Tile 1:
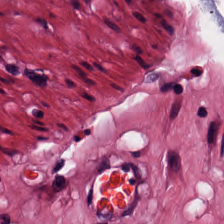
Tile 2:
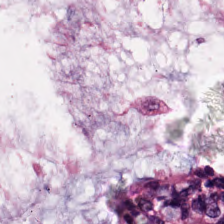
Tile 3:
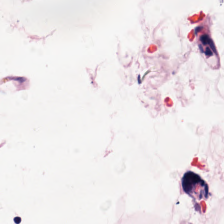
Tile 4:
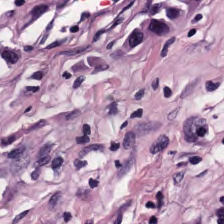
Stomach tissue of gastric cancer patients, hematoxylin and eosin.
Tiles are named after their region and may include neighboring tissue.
Tile 1: muscle.
Tile 2: mucus.
Tile 3: mucus.
Tile 4: stroma.